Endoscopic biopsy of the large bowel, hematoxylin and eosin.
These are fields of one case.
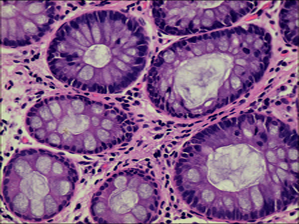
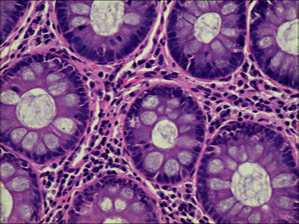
Findings: benign colorectal glands without dysplasia.